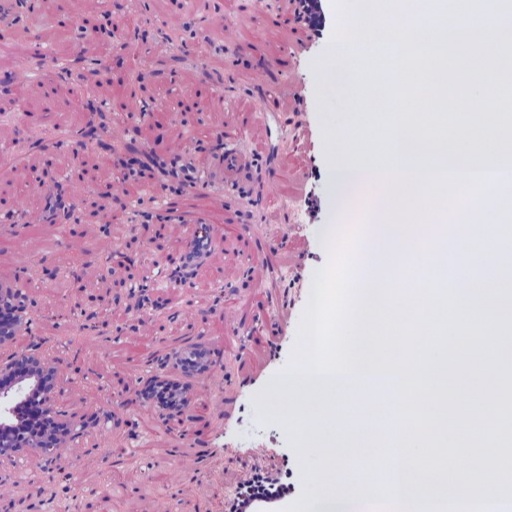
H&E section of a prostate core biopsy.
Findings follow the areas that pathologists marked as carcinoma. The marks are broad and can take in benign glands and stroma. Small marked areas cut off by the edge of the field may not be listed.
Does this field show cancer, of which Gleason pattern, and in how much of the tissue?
No carcinoma. Benign prostate.